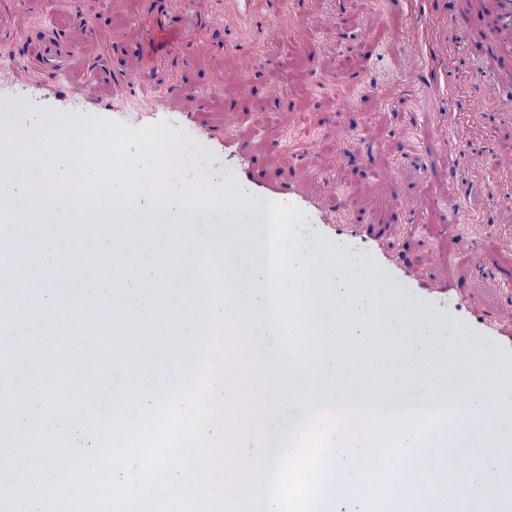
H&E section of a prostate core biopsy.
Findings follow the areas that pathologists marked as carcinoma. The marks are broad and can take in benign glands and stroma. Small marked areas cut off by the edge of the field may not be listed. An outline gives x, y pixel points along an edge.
Benign prostatic tissue; no carcinoma.